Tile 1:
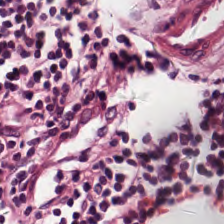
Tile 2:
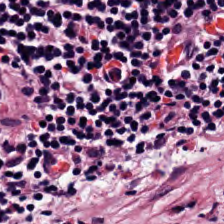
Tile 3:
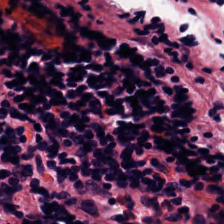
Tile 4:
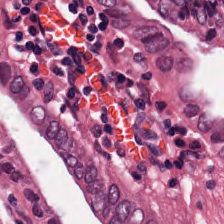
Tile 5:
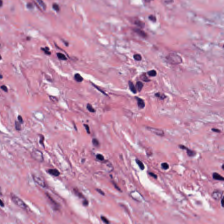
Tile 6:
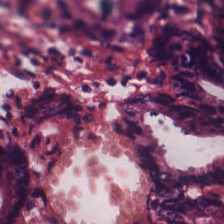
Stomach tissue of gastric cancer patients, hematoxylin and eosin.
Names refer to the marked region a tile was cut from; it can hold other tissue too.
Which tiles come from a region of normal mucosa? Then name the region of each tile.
Tile 4.
Tile 1: lymphocyte aggregate.
Tile 2: lymphocyte aggregate.
Tile 3: lymphocyte aggregate.
Tile 4: normal mucosa.
Tile 5: stroma.
Tile 6: tumor epithelium.